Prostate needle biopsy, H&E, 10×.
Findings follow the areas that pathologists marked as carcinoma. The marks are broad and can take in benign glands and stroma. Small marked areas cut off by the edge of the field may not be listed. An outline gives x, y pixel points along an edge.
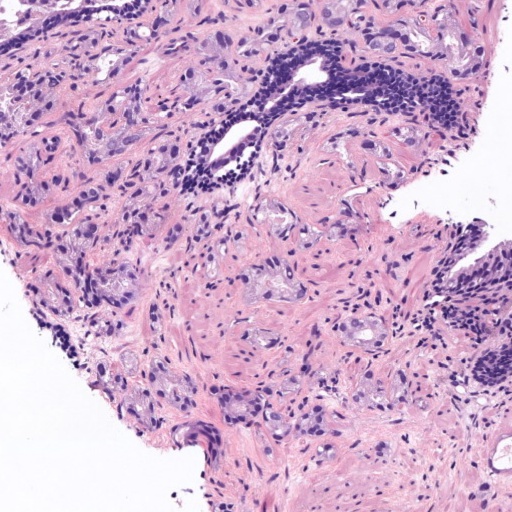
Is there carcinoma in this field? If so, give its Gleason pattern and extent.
Yes: adenocarcinoma, Gleason pattern 4.
Pattern 4 in about 55% of the tissue.
No cribriform glands.
Pattern 4:
0,61 1,252 130,423 158,437 173,411 287,444 425,396 424,380 395,364 389,325 327,310 302,277 363,226 300,214 272,188 190,210 176,177 198,134 300,35 358,39 453,80 482,74 493,47 463,0 147,0 122,28 75,22